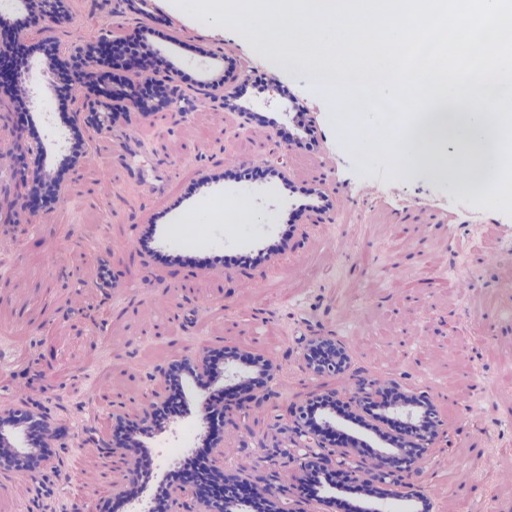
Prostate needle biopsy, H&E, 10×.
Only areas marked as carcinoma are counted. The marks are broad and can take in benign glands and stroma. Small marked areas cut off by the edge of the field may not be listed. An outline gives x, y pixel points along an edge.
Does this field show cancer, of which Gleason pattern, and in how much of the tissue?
Benign prostatic tissue; no carcinoma.